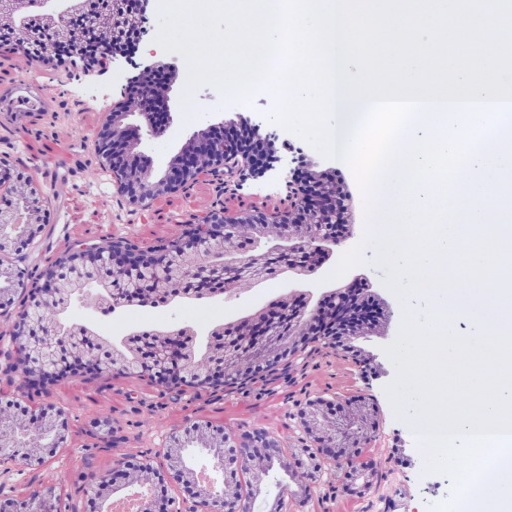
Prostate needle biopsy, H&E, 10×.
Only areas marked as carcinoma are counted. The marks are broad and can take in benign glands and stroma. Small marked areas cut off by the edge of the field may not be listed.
Adenocarcinoma, Gleason pattern 3 in about 25% of the tissue.